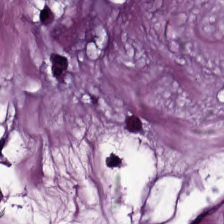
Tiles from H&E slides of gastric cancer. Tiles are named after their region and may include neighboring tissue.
Region of mucus.
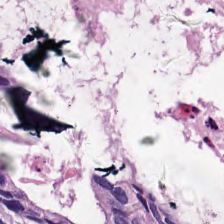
Region of mucus.
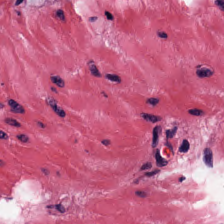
Region of muscle.
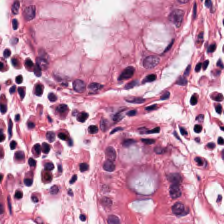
Region of normal mucosa.
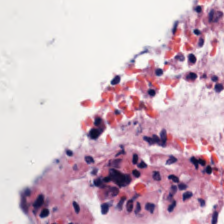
Region of debris.
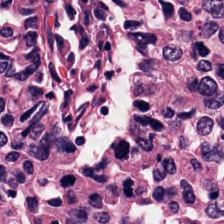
Region of tumor epithelium.
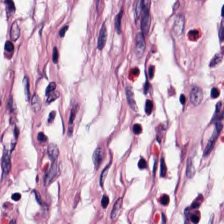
Region of stroma.
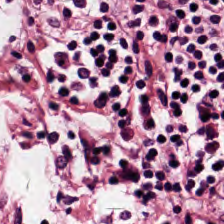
Region of lymphocyte aggregate.